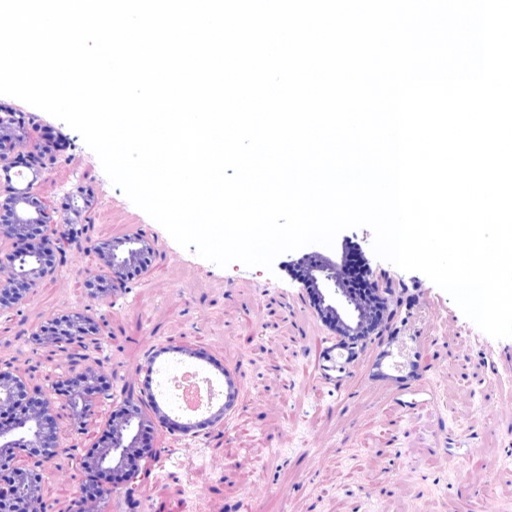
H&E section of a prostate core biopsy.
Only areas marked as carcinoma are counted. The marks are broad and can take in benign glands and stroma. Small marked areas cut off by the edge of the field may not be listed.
Adenocarcinoma, Gleason pattern 3 in about 40% of the tissue.